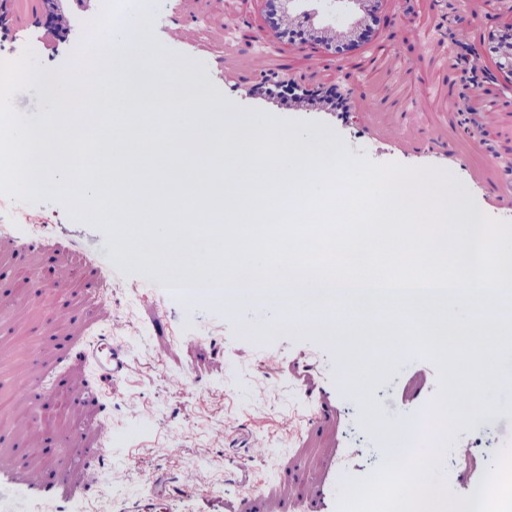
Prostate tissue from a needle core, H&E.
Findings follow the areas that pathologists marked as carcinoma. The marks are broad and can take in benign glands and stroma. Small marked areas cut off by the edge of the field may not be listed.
No carcinoma. Benign prostate.